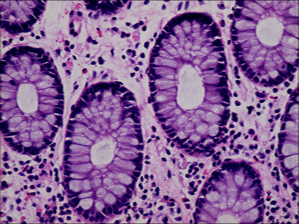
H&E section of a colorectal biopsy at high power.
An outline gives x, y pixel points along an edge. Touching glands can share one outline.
Glands:
0,27 11,33 31,30 44,8 45,0 0,0
18,46 0,58 0,134 13,150 30,155 46,147 60,126 63,93 52,60 40,48
120,82 84,88 71,108 63,186 69,203 85,217 97,211 119,213 140,172 139,109
183,13 166,24 155,42 148,72 151,101 177,147 208,156 226,132 229,115 220,28 203,13
226,159 206,178 196,201 193,223 262,223 264,205 258,175 246,163
236,0 231,41 238,65 253,81 274,86 298,66 298,0
296,88 290,95 285,113 281,117 282,127 278,138 278,157 282,162 285,180 295,191 298,191 298,88
Findings: benign colorectal glands without dysplasia.